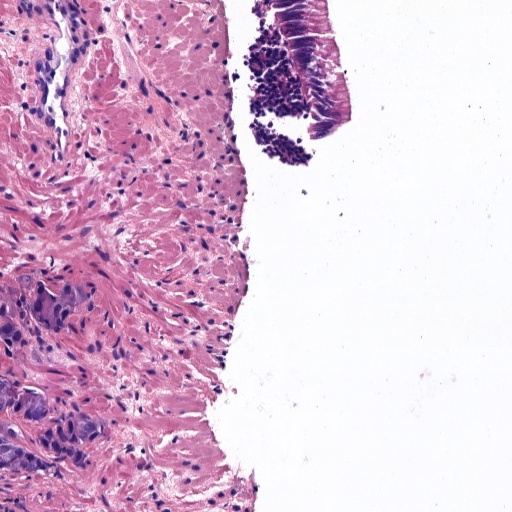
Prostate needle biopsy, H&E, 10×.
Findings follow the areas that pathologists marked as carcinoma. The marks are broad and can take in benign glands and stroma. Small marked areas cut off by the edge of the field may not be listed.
Prostatic adenocarcinoma, Gleason pattern 4 in about 10% of the tissue.